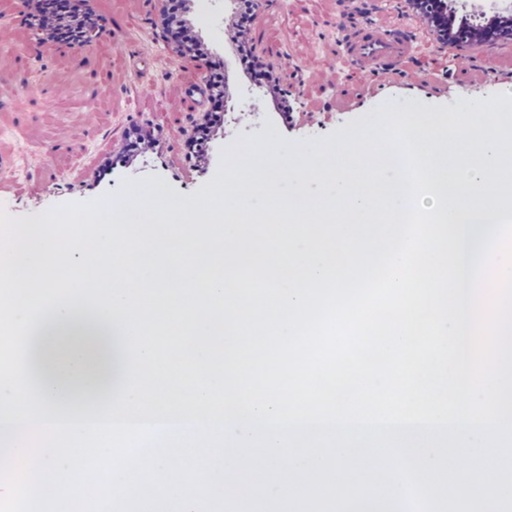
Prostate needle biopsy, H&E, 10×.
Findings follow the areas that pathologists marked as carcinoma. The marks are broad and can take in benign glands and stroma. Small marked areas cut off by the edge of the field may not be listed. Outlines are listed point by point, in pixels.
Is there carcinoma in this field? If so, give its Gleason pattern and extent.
No carcinoma. Benign prostate.